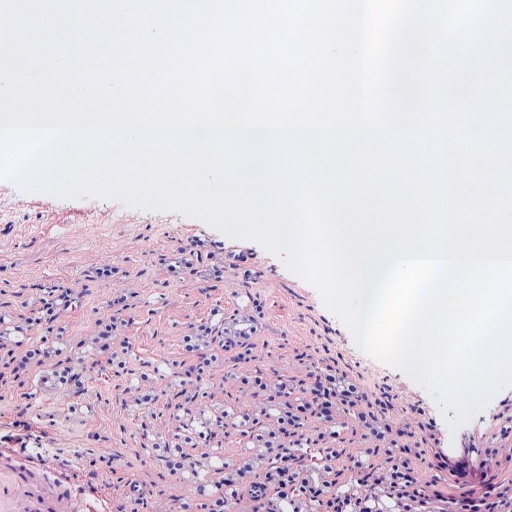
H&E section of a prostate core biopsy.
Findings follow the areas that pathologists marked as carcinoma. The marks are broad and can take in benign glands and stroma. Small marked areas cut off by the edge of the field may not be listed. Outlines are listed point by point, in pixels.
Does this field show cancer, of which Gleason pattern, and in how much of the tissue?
Yes: adenocarcinoma of the prostate, Gleason patterns 5 and 4.
Pattern 5 in about 50% and pattern 4 in about 25% of the tissue.
Pattern 5:
3,215 0,392 15,392 22,406 9,432 79,511 151,511 166,484 248,427 245,406 221,400 212,382 248,366 271,333 273,303 282,302 269,289 269,267 182,227 89,259 72,276 13,286 52,248 25,240 22,219
Pattern 4:
193,509 511,511 511,448 458,488 432,484 403,469 387,439 383,371 357,356 349,337 327,316 295,313 299,315 294,316 294,336 284,360 257,381 257,386 269,387 264,405 269,420 254,454 239,465 228,489 210,494